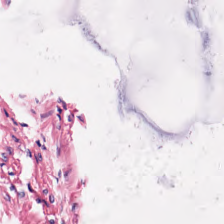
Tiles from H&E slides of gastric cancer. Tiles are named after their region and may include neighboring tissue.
Region of mucus.
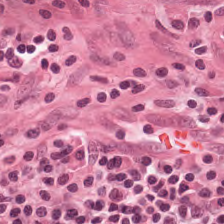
Region of lymphocyte aggregate.